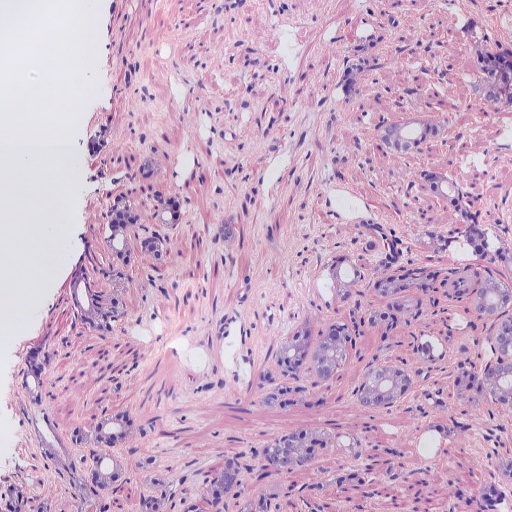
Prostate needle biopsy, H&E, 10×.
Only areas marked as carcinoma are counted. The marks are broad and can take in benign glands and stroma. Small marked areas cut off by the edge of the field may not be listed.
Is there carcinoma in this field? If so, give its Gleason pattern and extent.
Yes: prostatic adenocarcinoma, Gleason pattern 3.
Pattern 3 in about 65% of the tissue.